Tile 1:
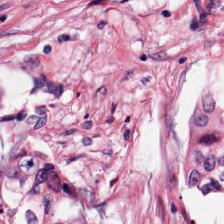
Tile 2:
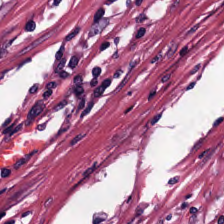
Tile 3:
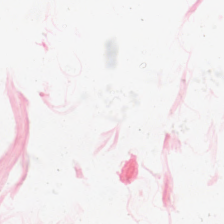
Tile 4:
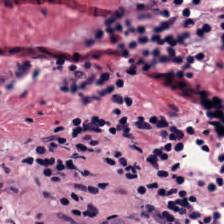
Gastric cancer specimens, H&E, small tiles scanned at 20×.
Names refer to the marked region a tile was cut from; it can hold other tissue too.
Tile 1: stroma.
Tile 2: smooth muscle.
Tile 3: adipose tissue.
Tile 4: lymphocyte aggregate.